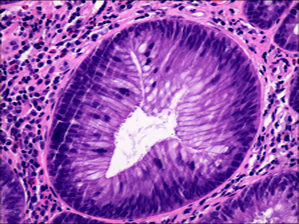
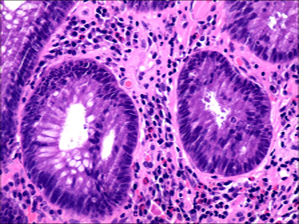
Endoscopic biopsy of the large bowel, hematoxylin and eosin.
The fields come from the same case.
Impression: low-grade dysplasia (intraepithelial neoplasia).